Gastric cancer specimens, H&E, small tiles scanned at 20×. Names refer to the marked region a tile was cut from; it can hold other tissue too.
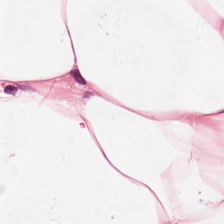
Tissue class: adipose tissue.
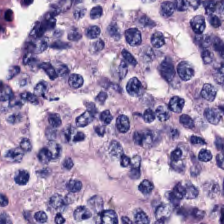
Tissue class: tumor epithelium.
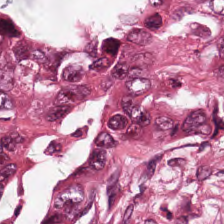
Tissue class: tumor epithelium.
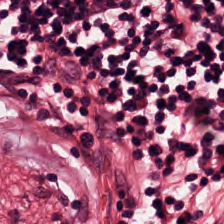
Tissue class: lymphocyte aggregate.
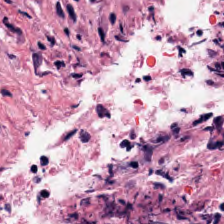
Tissue class: debris.
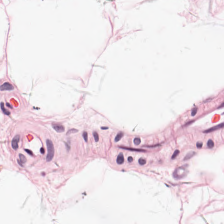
Tissue class: adipose tissue.